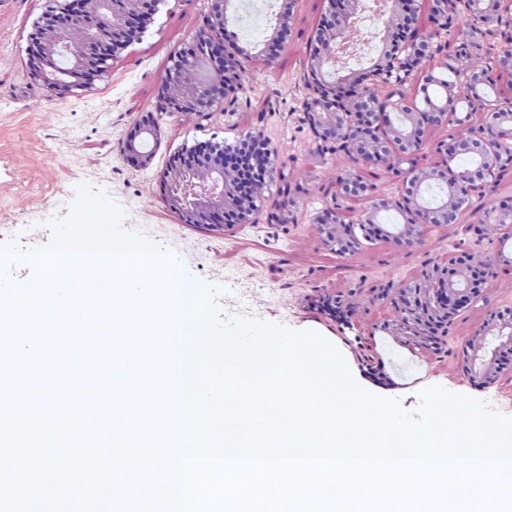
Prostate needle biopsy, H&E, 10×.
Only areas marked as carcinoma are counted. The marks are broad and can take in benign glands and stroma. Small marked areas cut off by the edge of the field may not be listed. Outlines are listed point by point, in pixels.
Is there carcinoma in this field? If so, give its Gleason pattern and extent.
Yes: adenocarcinoma of the prostate, Gleason pattern 4.
Pattern 4 in about 10% of the tissue.
Pattern 4:
23,52 43,86 80,85 125,69 156,49 202,0 43,0 22,36